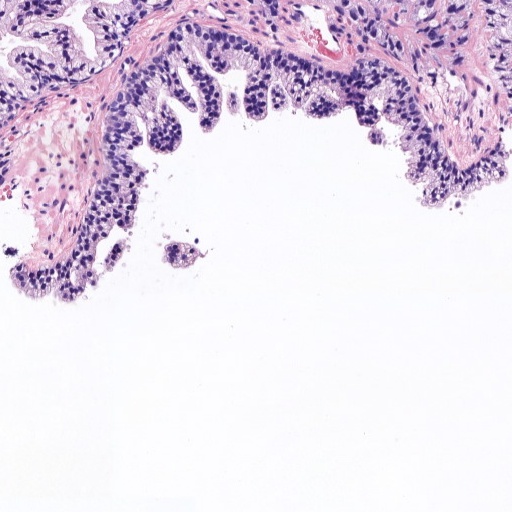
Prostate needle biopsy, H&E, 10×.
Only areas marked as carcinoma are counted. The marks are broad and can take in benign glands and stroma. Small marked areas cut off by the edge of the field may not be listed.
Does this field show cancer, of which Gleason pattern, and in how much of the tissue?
Yes: adenocarcinoma, Gleason pattern 5.
Pattern 5 in about 5% of the tissue.